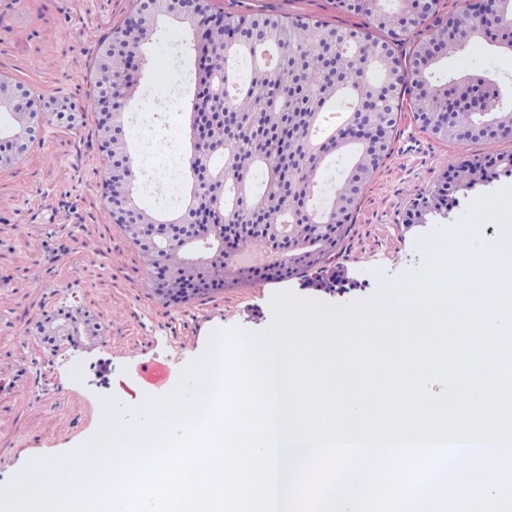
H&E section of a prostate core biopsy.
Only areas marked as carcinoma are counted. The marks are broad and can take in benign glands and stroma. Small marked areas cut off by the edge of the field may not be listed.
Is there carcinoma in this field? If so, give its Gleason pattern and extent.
Yes: adenocarcinoma, Gleason pattern 4.
Pattern 4 in about 75% of the tissue.
There is a cribriform component.